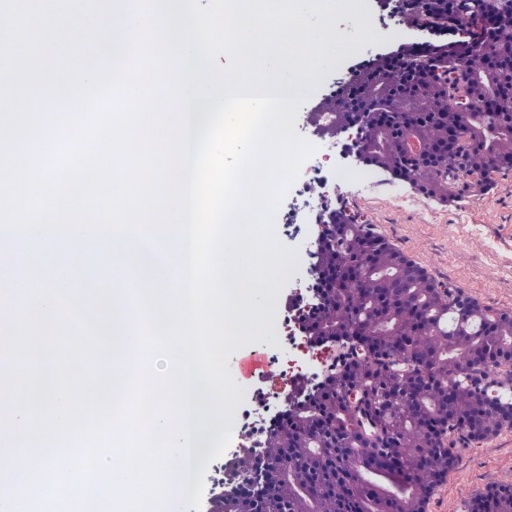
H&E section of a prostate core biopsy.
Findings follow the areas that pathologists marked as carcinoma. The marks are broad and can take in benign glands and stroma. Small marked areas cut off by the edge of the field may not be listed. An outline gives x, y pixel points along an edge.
Prostatic adenocarcinoma, Gleason pattern 4 in about 75% of the tissue.
There is a cribriform component.
Pattern 4:
(511, 310) (416, 263) (357, 212) (331, 207) (316, 227) (308, 309) (292, 332) (304, 352) (343, 345) (354, 358) (230, 467) (223, 487) (245, 481) (226, 510) (426, 511) (469, 449) (511, 428)
(391, 0) (406, 37) (458, 44) (383, 58) (329, 84) (315, 110) (318, 140) (426, 201) (472, 201) (511, 175) (511, 0)
(511, 467) (479, 488) (452, 511) (511, 511)